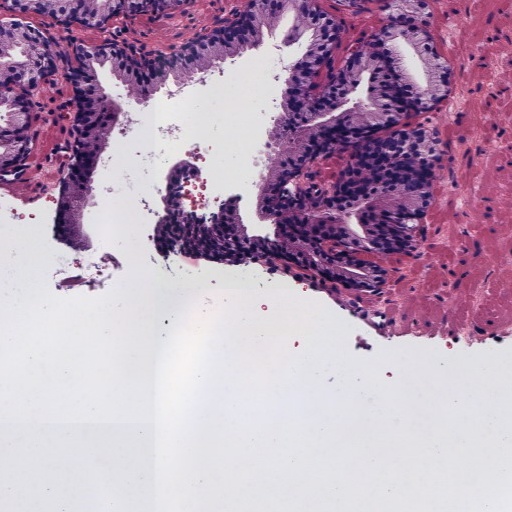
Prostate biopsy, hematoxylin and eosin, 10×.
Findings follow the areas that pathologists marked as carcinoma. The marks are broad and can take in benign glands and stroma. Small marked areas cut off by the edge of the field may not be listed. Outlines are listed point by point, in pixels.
No carcinoma. Benign prostate.